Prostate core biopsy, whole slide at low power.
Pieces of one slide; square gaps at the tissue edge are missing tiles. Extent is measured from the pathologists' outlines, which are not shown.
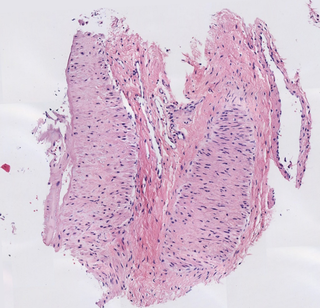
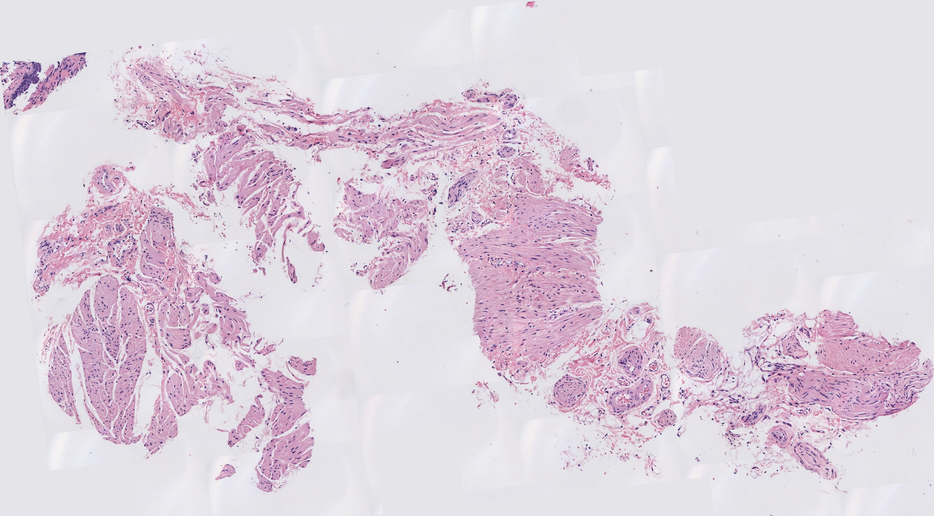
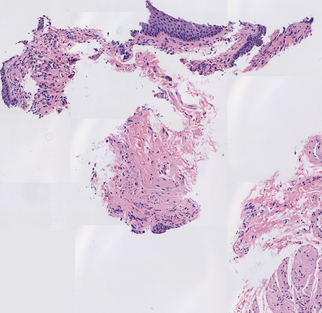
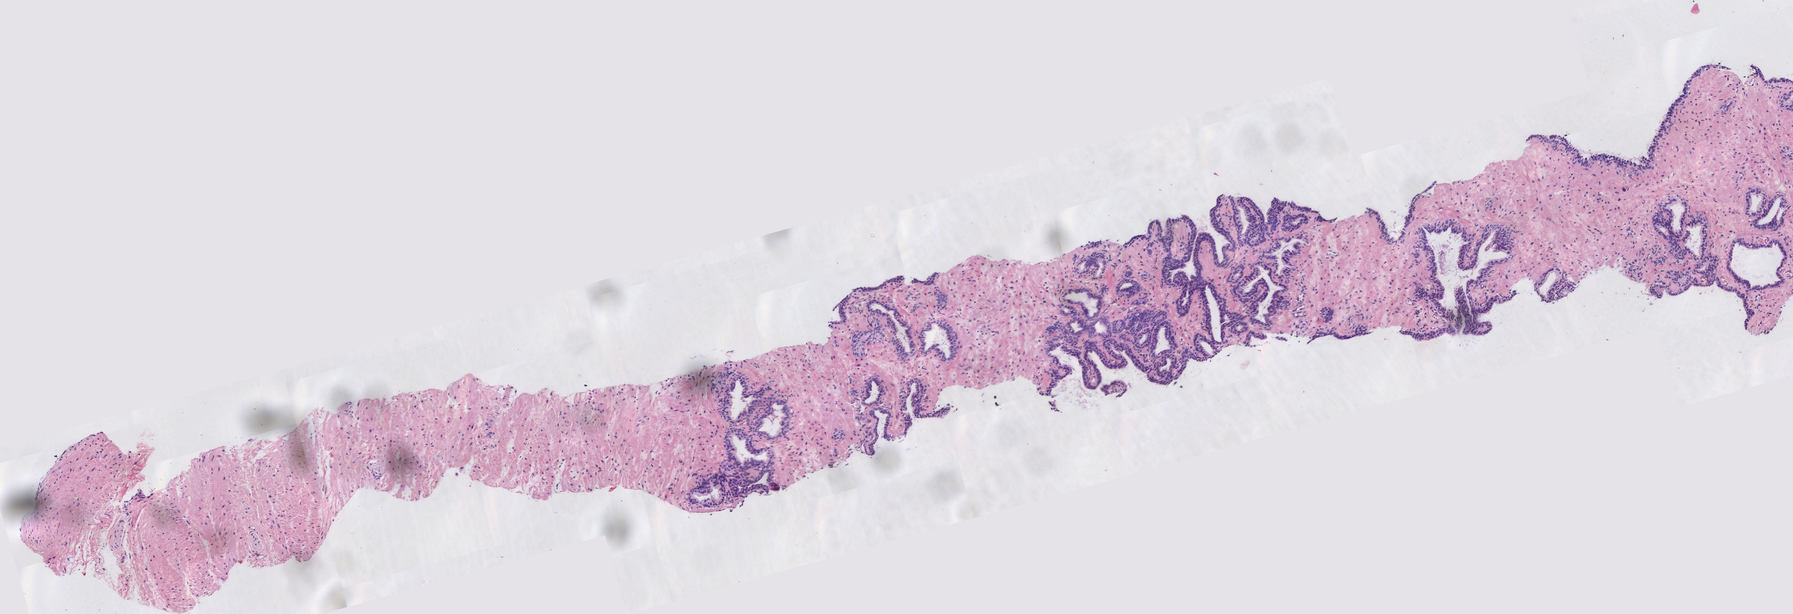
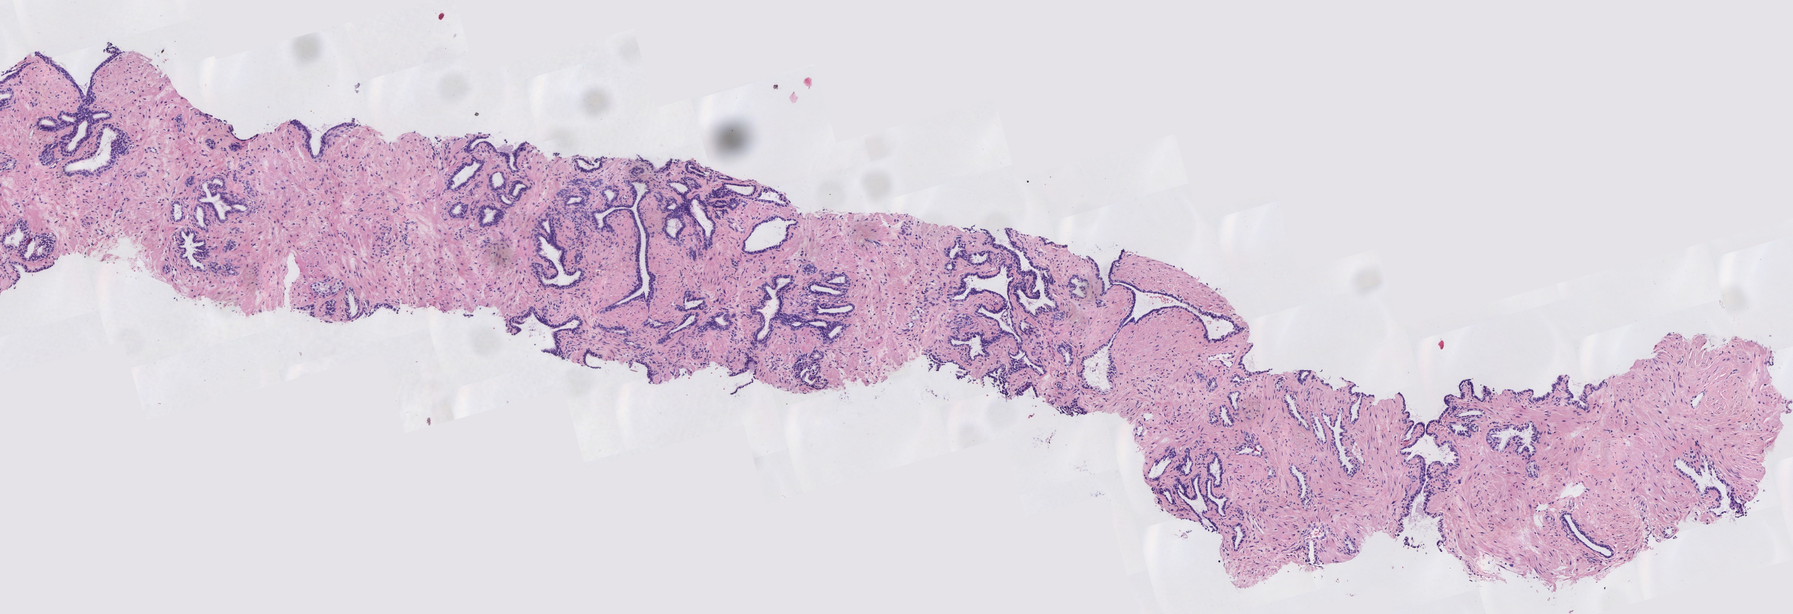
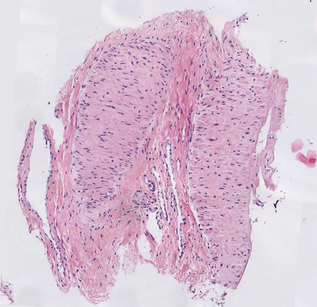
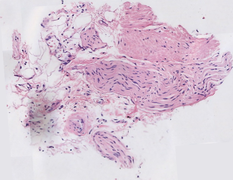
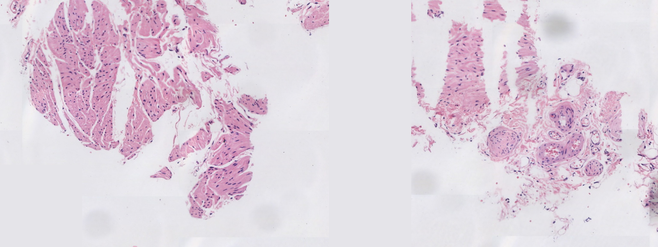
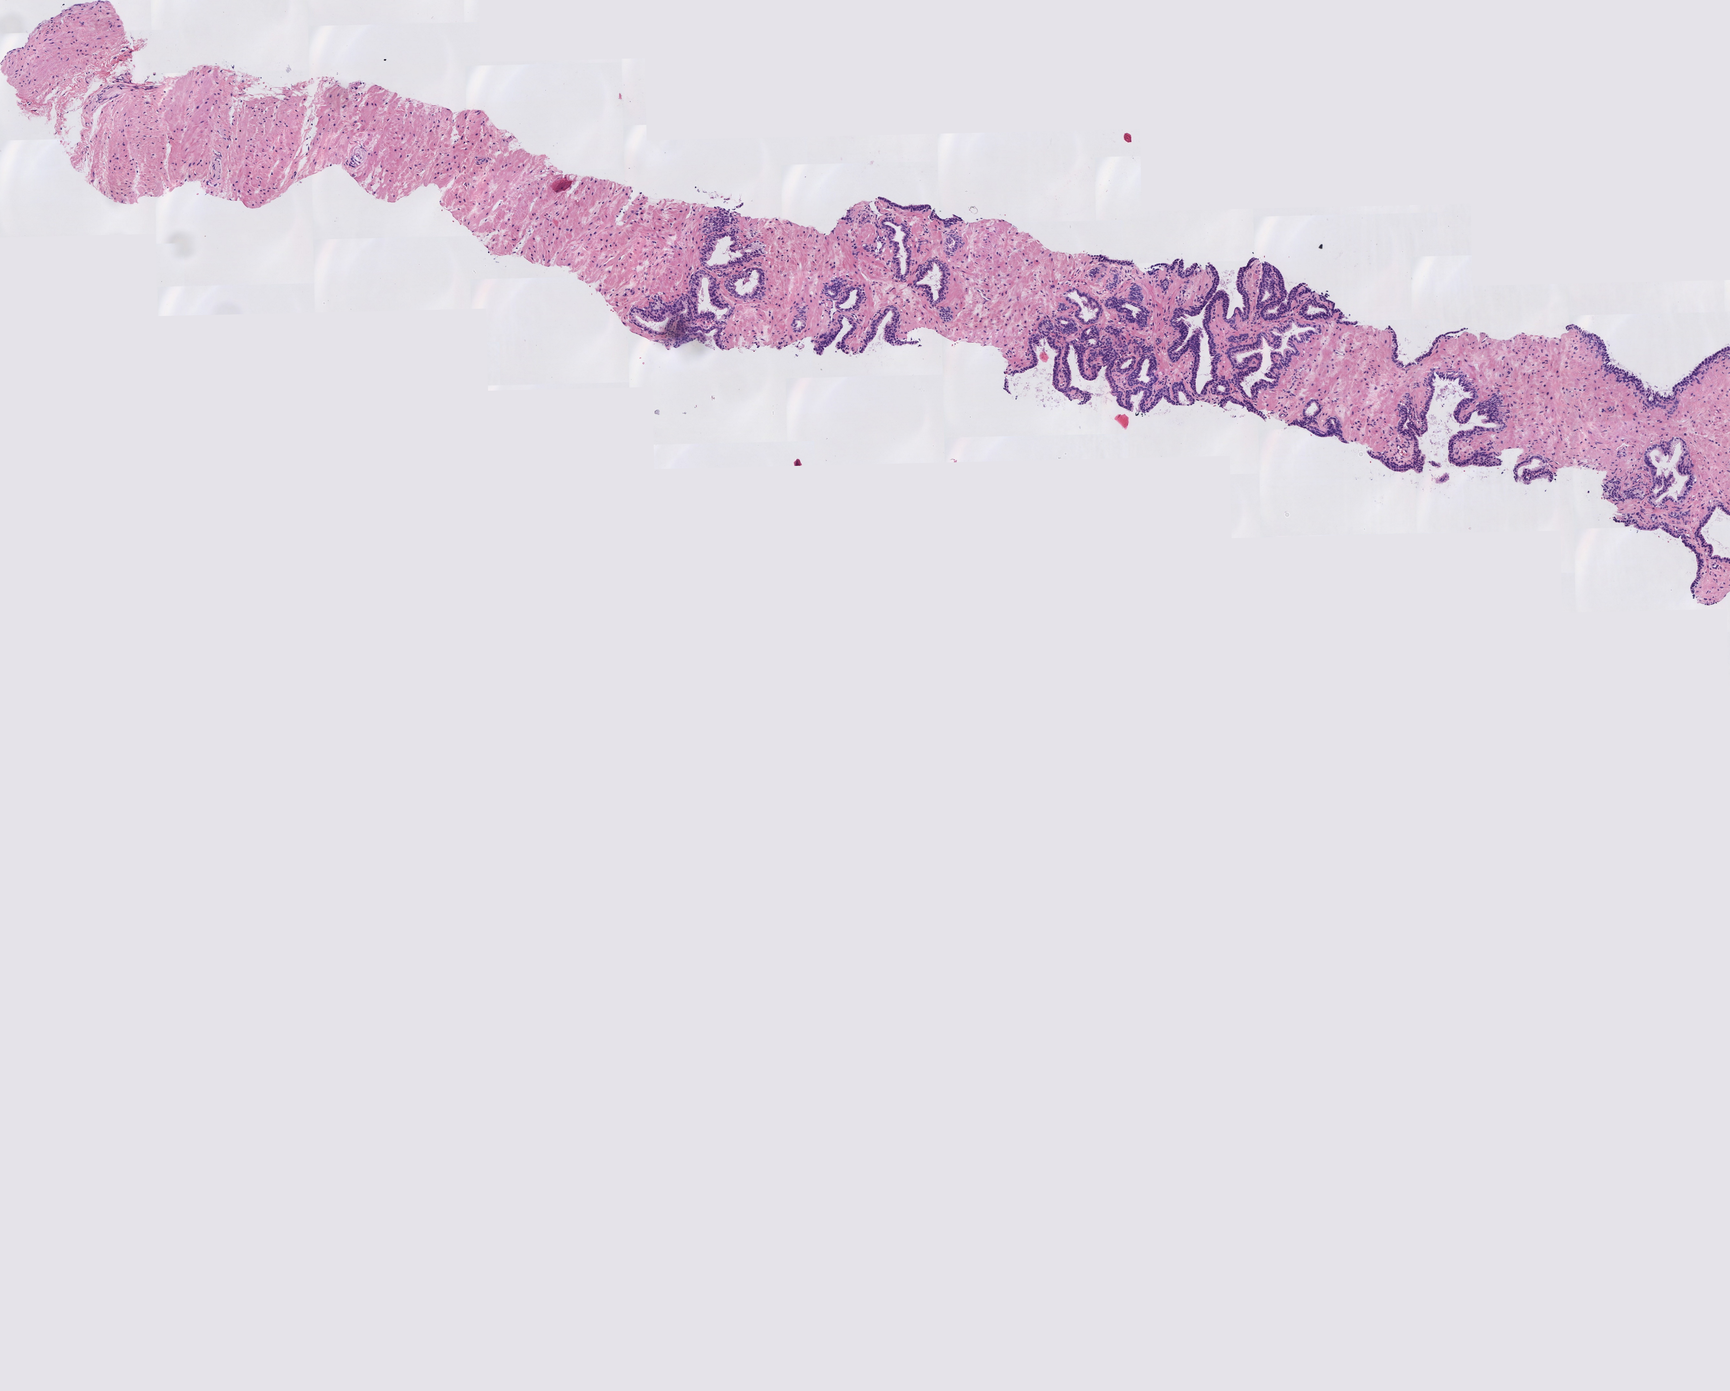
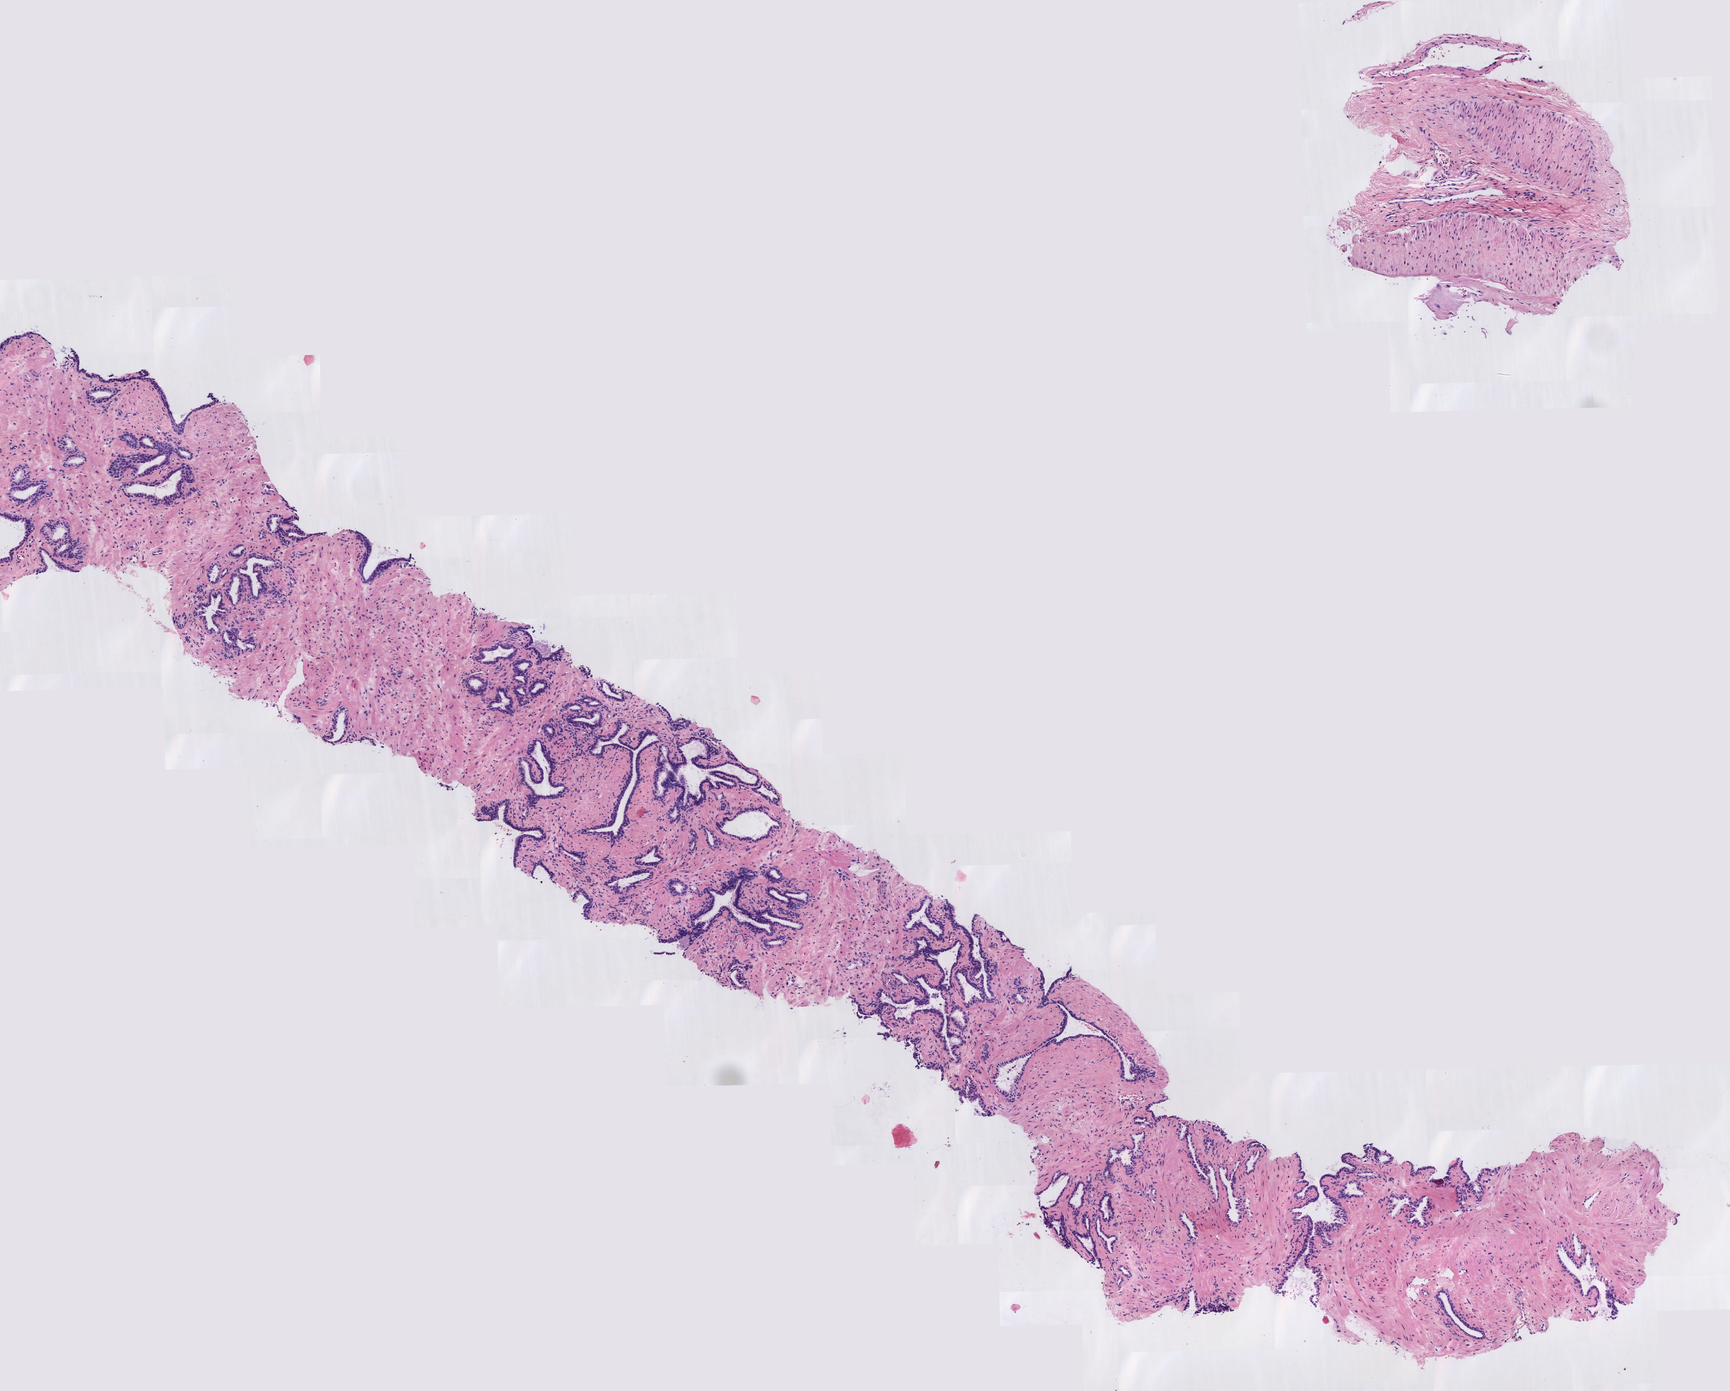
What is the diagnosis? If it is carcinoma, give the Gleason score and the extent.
Benign prostatic tissue; no carcinoma.